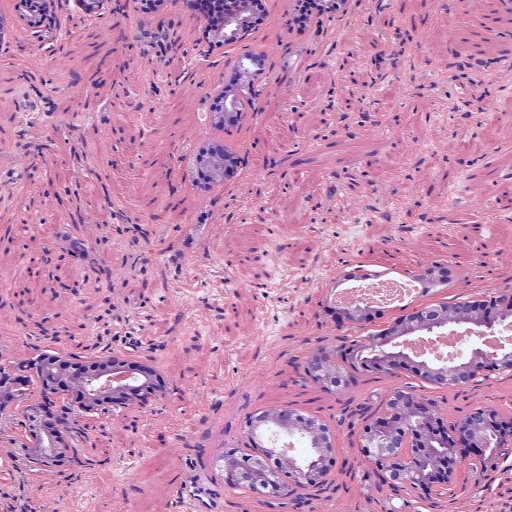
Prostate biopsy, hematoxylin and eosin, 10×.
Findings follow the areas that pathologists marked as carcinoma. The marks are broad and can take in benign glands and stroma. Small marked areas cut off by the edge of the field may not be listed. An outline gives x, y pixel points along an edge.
Prostatic adenocarcinoma, Gleason pattern 3 in about 40% of the tissue.
Pattern 3:
0,95 38,90 76,63 189,72 204,57 221,61 178,172 188,202 223,208 263,185 369,61 467,9 511,0 0,0
511,279 457,280 426,234 360,240 300,290 299,387 201,457 242,494 413,510 487,488 511,468